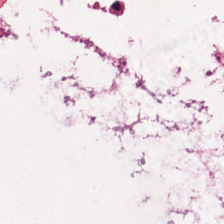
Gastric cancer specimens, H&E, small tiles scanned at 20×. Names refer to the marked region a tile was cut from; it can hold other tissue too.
Mucus.
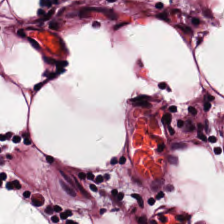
Adipose tissue.
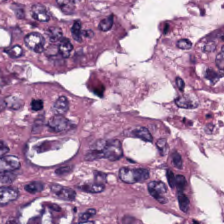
Tumor epithelium.
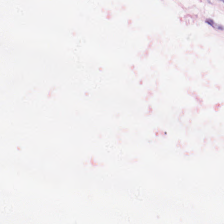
Mucus.
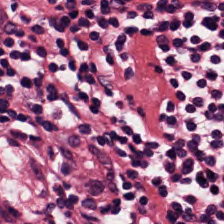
Lymphocyte aggregate.
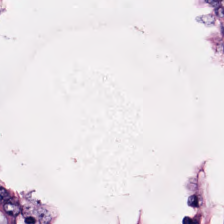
Mucus.
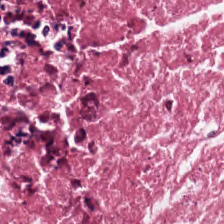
Debris.
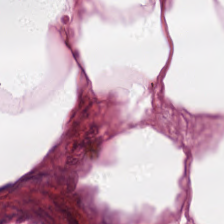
Adipose tissue.